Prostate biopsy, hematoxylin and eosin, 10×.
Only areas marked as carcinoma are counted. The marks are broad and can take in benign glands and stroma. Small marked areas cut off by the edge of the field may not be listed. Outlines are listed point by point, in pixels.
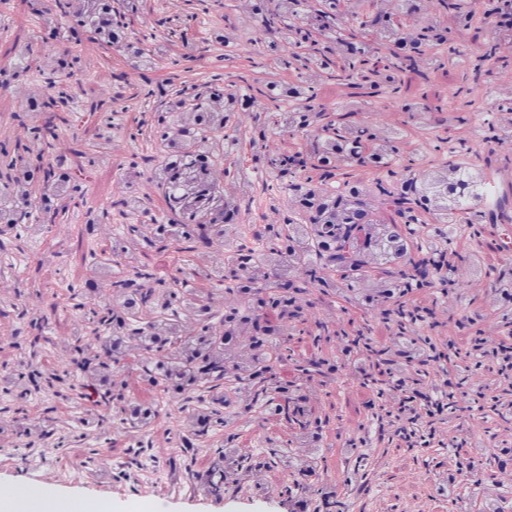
Prostatic adenocarcinoma, Gleason pattern 5 in nearly all of the tissue.
Pattern 5:
0,0 0,465 511,511 511,0